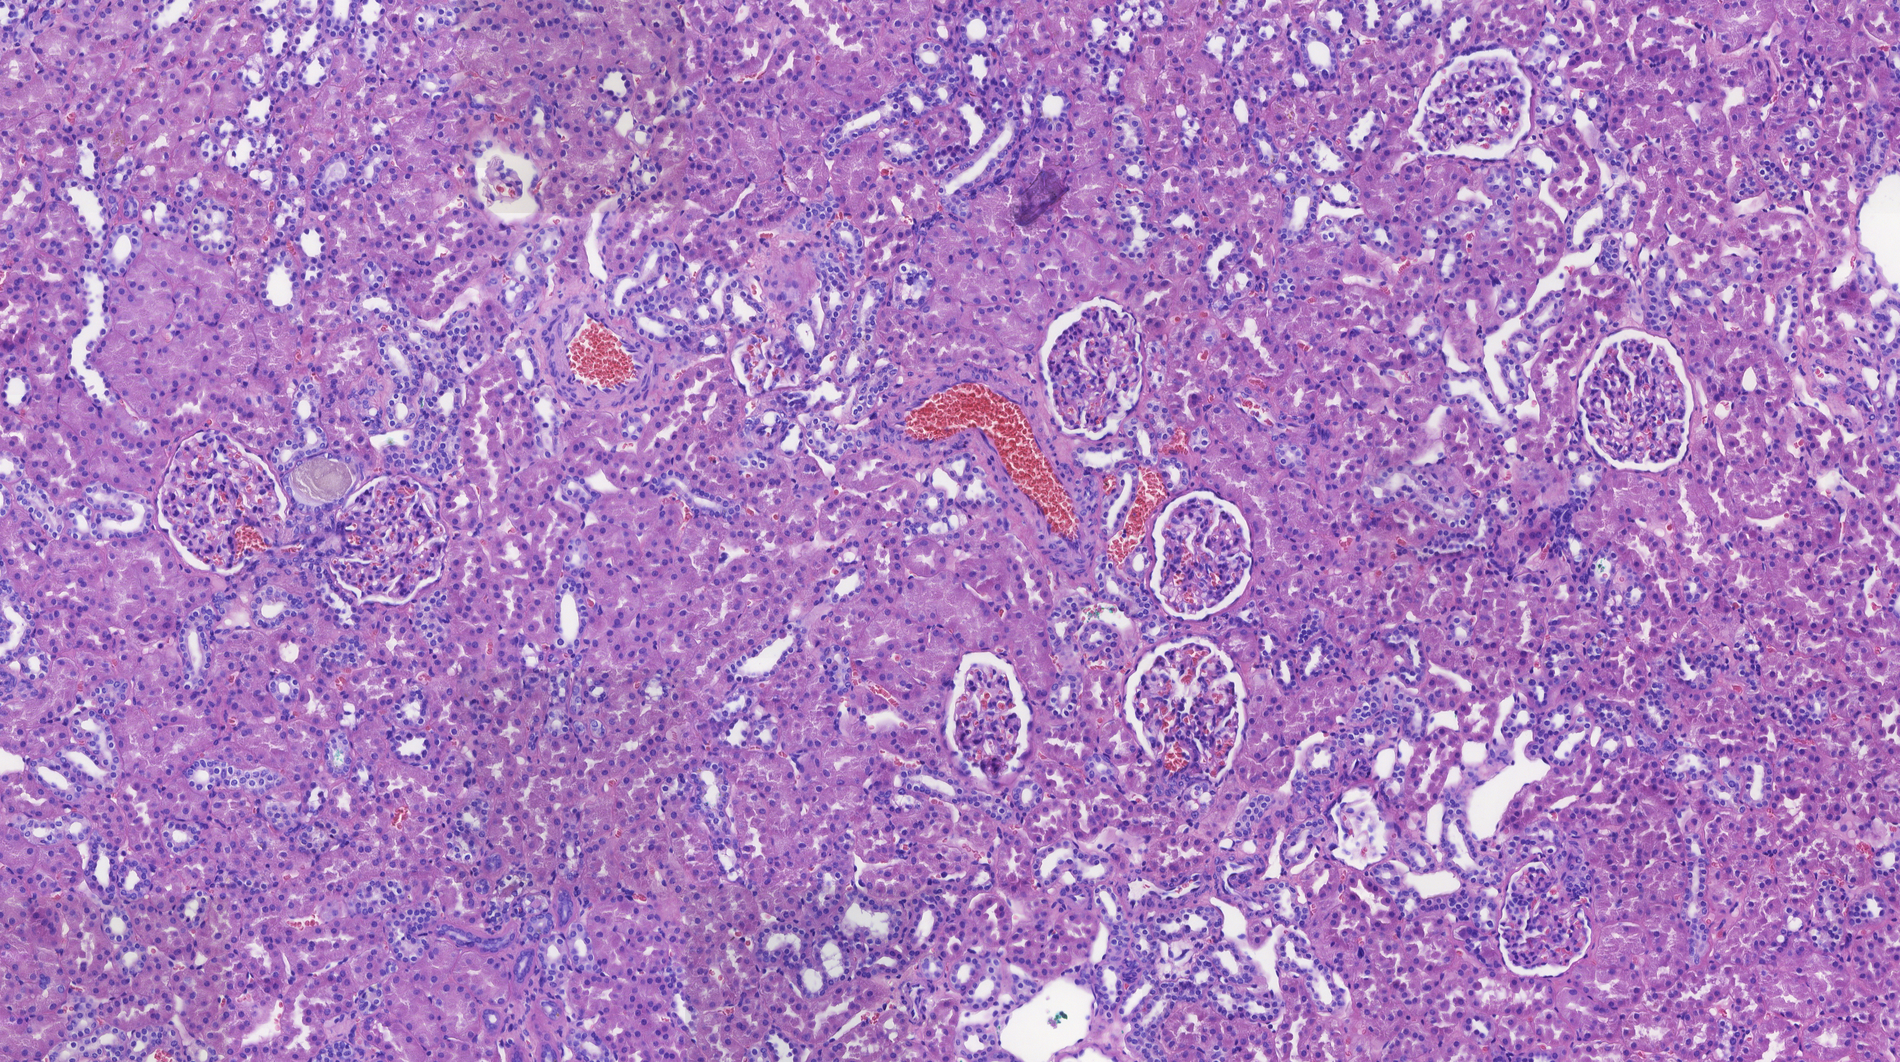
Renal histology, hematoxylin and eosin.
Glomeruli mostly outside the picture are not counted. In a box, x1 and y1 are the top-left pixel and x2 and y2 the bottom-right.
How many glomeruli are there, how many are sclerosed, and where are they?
9 glomeruli, none sclerosed.
Normal:
- x1=157 y1=431 x2=292 y2=582
- x1=329 y1=479 x2=450 y2=611
- x1=939 y1=648 x2=1035 y2=793
- x1=1032 y1=295 x2=1149 y2=447
- x1=1122 y1=636 x2=1250 y2=786
- x1=1140 y1=489 x2=1258 y2=622
- x1=1417 y1=43 x2=1543 y2=172
- x1=1498 y1=859 x2=1593 y2=983
- x1=1573 y1=325 x2=1700 y2=481